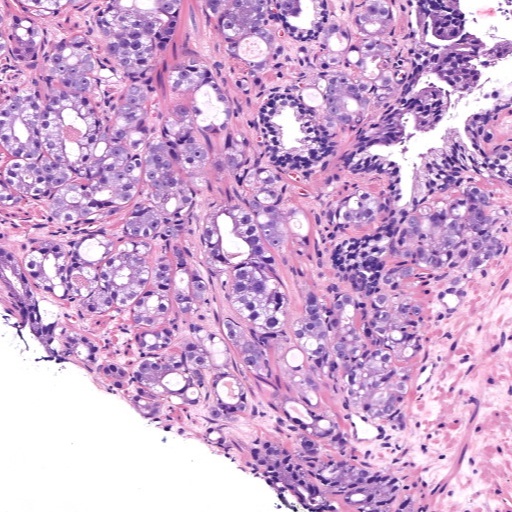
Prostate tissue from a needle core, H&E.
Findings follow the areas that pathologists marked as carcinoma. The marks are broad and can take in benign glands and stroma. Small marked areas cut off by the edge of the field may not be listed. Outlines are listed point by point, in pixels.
Diagnosis: prostatic adenocarcinoma
Gleason pattern 4: about 60% of the tissue
Pattern 4:
(0, 0) (0, 206) (20, 212) (25, 191) (57, 230) (24, 247) (19, 272) (60, 306) (70, 354) (183, 411) (202, 409) (209, 375) (233, 354) (342, 507) (421, 511) (352, 456) (334, 413) (401, 419) (422, 355) (422, 310) (404, 290) (423, 273) (501, 266) (495, 198) (467, 186) (415, 209) (374, 303) (345, 285) (334, 251) (379, 222) (388, 181) (354, 182) (335, 153) (322, 173) (289, 178) (253, 143) (258, 106) (296, 69) (274, 0) (101, 0) (91, 34)